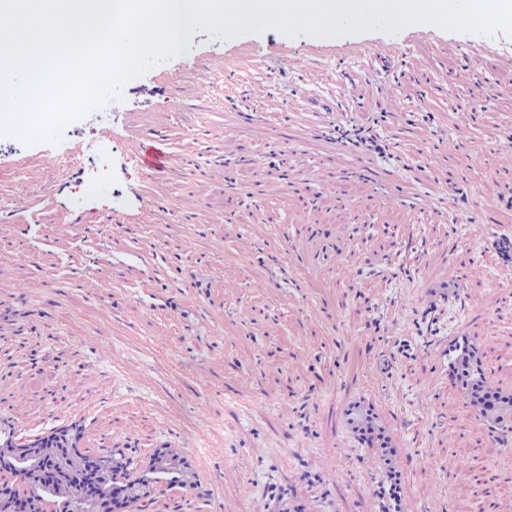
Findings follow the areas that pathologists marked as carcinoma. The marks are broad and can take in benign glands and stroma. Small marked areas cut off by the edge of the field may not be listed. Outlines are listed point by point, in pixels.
H&E section of a prostate core biopsy.
Diagnosis: adenocarcinoma
Gleason pattern 4: about 15% of the tissue
Gleason pattern 5: under 5% of the tissue
No cribriform glands.
Pattern 4:
0,409 0,511 186,511 214,499 191,457 170,440 153,438 135,472 124,456 85,444 82,417 21,436 12,415 1,416
0,302 0,332 10,328 26,329 60,321 55,313 62,310 62,307 54,299 42,298 30,305 29,294 26,291 16,291
262,475 257,492 260,511 318,511 298,493 294,482 283,472 271,471
348,396 333,412 333,427 355,447 354,463 361,481 371,489 376,511 414,511 405,483 403,451 388,417 386,385 379,385 374,394
430,354 423,350 416,340 408,336 399,335 391,348 385,352 379,352 372,357 371,363 380,374 379,381 381,382 382,375 383,382 388,382 393,377 398,364 415,366 421,359 430,359
436,271 430,274 425,284 425,296 443,308 448,317 449,332 442,338 442,349 436,353 433,361 440,365 439,374 448,393 462,404 471,420 489,435 492,446 500,452 510,453 511,383 493,378 488,373 477,337 469,329 456,328 467,285 463,274 454,270
Pattern 5:
141,302 141,306 148,311 177,313 179,316 184,318 184,320 186,321 185,322 190,328 200,329 202,327 204,319 193,308 194,302 198,300 201,301 203,305 216,317 222,317 223,315 223,305 221,309 217,299 218,298 215,294 216,280 214,278 214,275 201,269 186,269 184,271 184,273 186,274 185,275 187,278 187,282 191,285 193,291 185,302 169,301 166,299 163,299 161,301
303,95 307,106 310,107 308,108 316,112 318,116 318,121 309,130 314,138 340,145 352,144 360,156 373,160 380,158 386,161 391,154 403,152 407,156 400,162 400,167 403,171 423,174 432,178 435,177 441,187 459,195 463,202 464,201 472,210 487,211 504,209 511,211 511,176 503,186 493,188 490,196 483,199 474,198 469,190 460,185 453,176 438,173 429,163 417,156 409,154 402,147 404,143 413,138 412,134 418,128 422,131 434,132 437,139 444,136 436,122 434,112 422,109 409,111 399,108 396,110 391,107 383,88 379,84 375,84 370,95 371,112 367,117 355,120 339,119 329,122 324,128 325,123 337,114 336,110 335,112 331,107 311,93 305,93